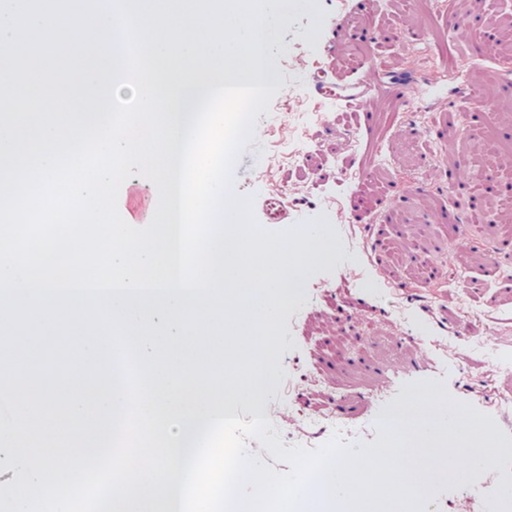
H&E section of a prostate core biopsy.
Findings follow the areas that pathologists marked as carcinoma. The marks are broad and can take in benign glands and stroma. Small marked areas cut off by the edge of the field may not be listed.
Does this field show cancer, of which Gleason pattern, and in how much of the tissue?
No carcinoma. Benign prostate.